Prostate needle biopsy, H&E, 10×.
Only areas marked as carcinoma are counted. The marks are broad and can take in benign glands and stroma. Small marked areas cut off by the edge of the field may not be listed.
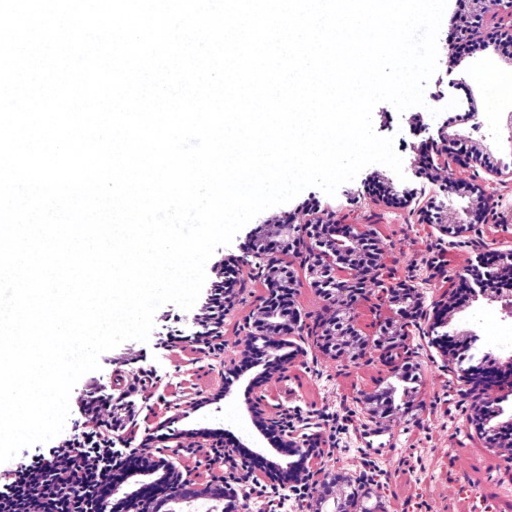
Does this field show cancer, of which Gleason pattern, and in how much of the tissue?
Yes: adenocarcinoma, Gleason pattern 4.
Pattern 4 in under 5% of the tissue.